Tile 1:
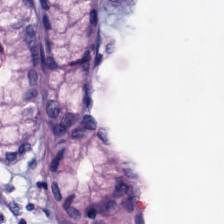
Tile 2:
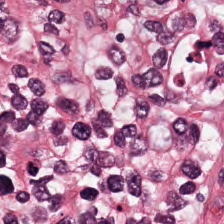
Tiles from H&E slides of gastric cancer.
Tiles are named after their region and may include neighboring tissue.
Tile 1: normal gastric mucosa.
Tile 2: tumor epithelium.